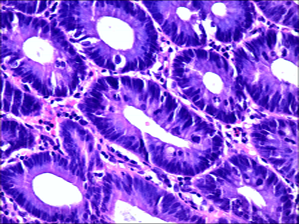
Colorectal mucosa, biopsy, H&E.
The findings are those of low-grade intraepithelial neoplasia.